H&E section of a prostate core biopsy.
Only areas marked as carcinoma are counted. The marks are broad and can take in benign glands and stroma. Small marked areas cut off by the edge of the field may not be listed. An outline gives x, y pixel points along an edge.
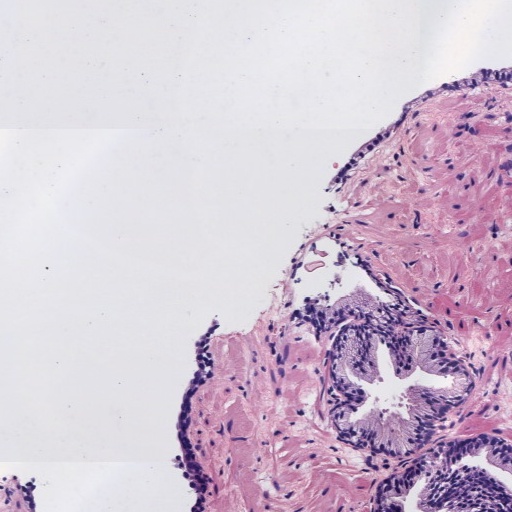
No carcinoma. Benign prostate.